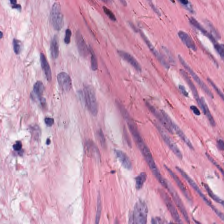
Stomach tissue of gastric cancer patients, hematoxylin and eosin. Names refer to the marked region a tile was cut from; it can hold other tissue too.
Smooth muscle.
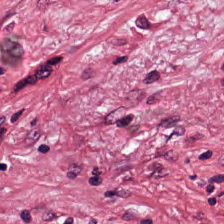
Stroma.
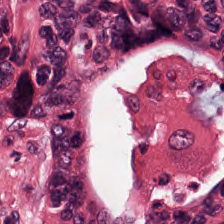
Tumor epithelium.
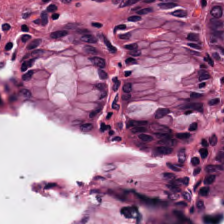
Normal gastric mucosa.
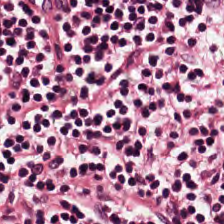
Lymphocyte aggregate.
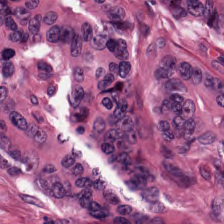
Tumor epithelium.